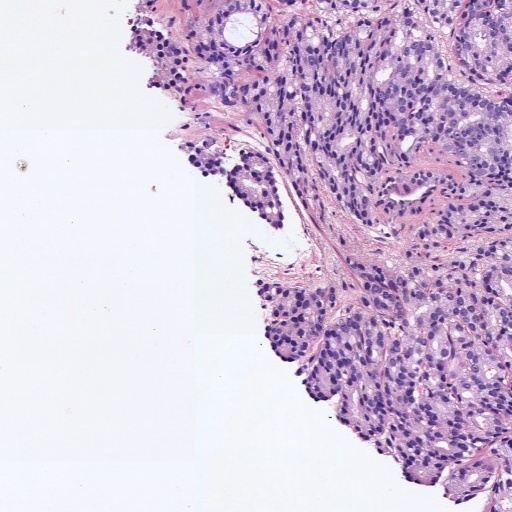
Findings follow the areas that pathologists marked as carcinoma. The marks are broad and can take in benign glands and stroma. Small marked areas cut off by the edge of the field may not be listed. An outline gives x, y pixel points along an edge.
Prostate needle biopsy, H&E, 10×.
Adenocarcinoma, Gleason pattern 4 in about 90% of the tissue.
Cribriform pattern: absent.
Pattern 4:
(236, 5) (199, 66) (239, 205) (297, 219) (303, 256) (255, 242) (406, 484) (511, 511) (511, 0)